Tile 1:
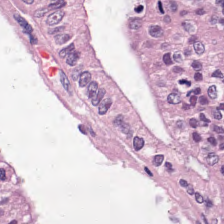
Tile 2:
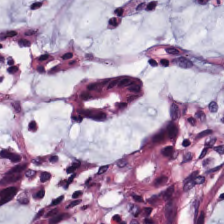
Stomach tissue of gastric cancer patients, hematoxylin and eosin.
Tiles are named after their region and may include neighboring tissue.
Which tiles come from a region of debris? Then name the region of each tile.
None of them.
Tile 1: tumor epithelium.
Tile 2: mucin.